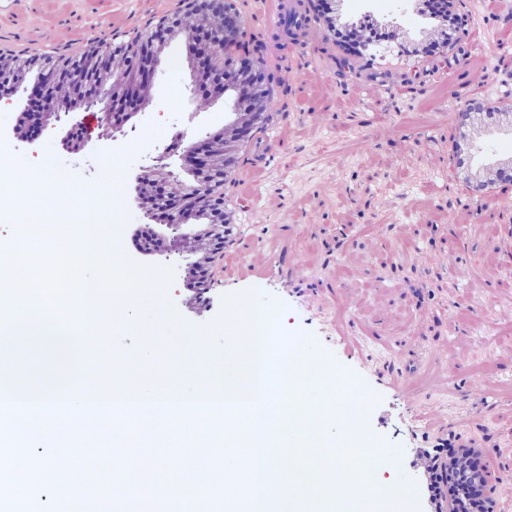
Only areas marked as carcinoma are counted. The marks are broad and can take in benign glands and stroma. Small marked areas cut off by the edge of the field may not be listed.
Prostate biopsy, hematoxylin and eosin, 10×.
Benign prostatic tissue; no carcinoma.